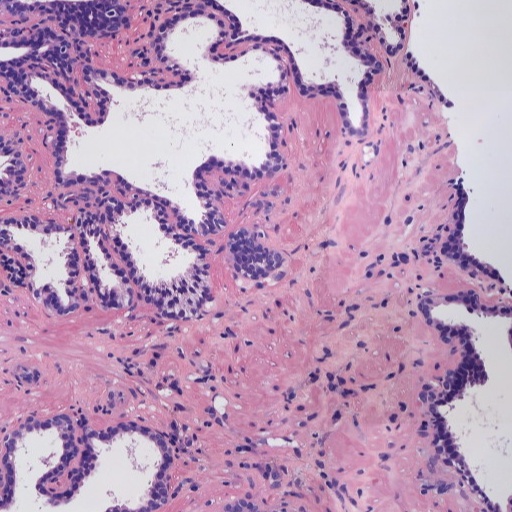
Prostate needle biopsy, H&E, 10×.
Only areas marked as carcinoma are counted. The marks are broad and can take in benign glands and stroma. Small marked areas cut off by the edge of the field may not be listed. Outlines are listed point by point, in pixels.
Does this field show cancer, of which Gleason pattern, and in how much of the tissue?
Benign prostatic tissue; no carcinoma.